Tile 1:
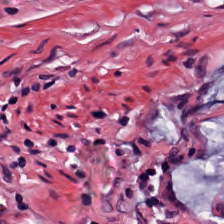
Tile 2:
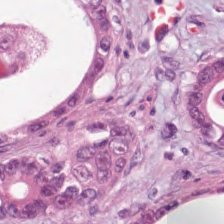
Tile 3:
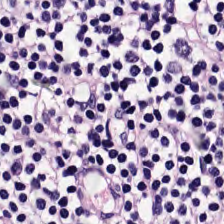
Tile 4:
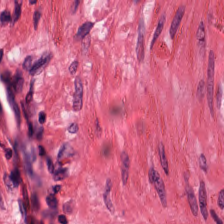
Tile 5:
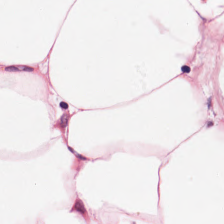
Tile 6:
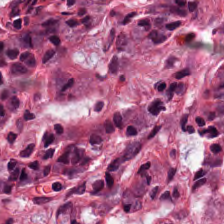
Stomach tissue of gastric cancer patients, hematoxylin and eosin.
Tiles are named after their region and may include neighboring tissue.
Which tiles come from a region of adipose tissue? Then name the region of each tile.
Tile 5.
Tile 1: stroma.
Tile 2: tumor epithelium.
Tile 3: lymphocyte aggregate.
Tile 4: muscle.
Tile 5: adipose tissue.
Tile 6: tumor epithelium.